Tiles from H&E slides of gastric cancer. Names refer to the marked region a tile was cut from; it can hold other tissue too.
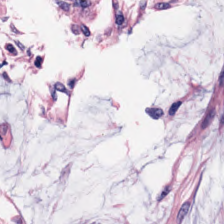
Mucus.